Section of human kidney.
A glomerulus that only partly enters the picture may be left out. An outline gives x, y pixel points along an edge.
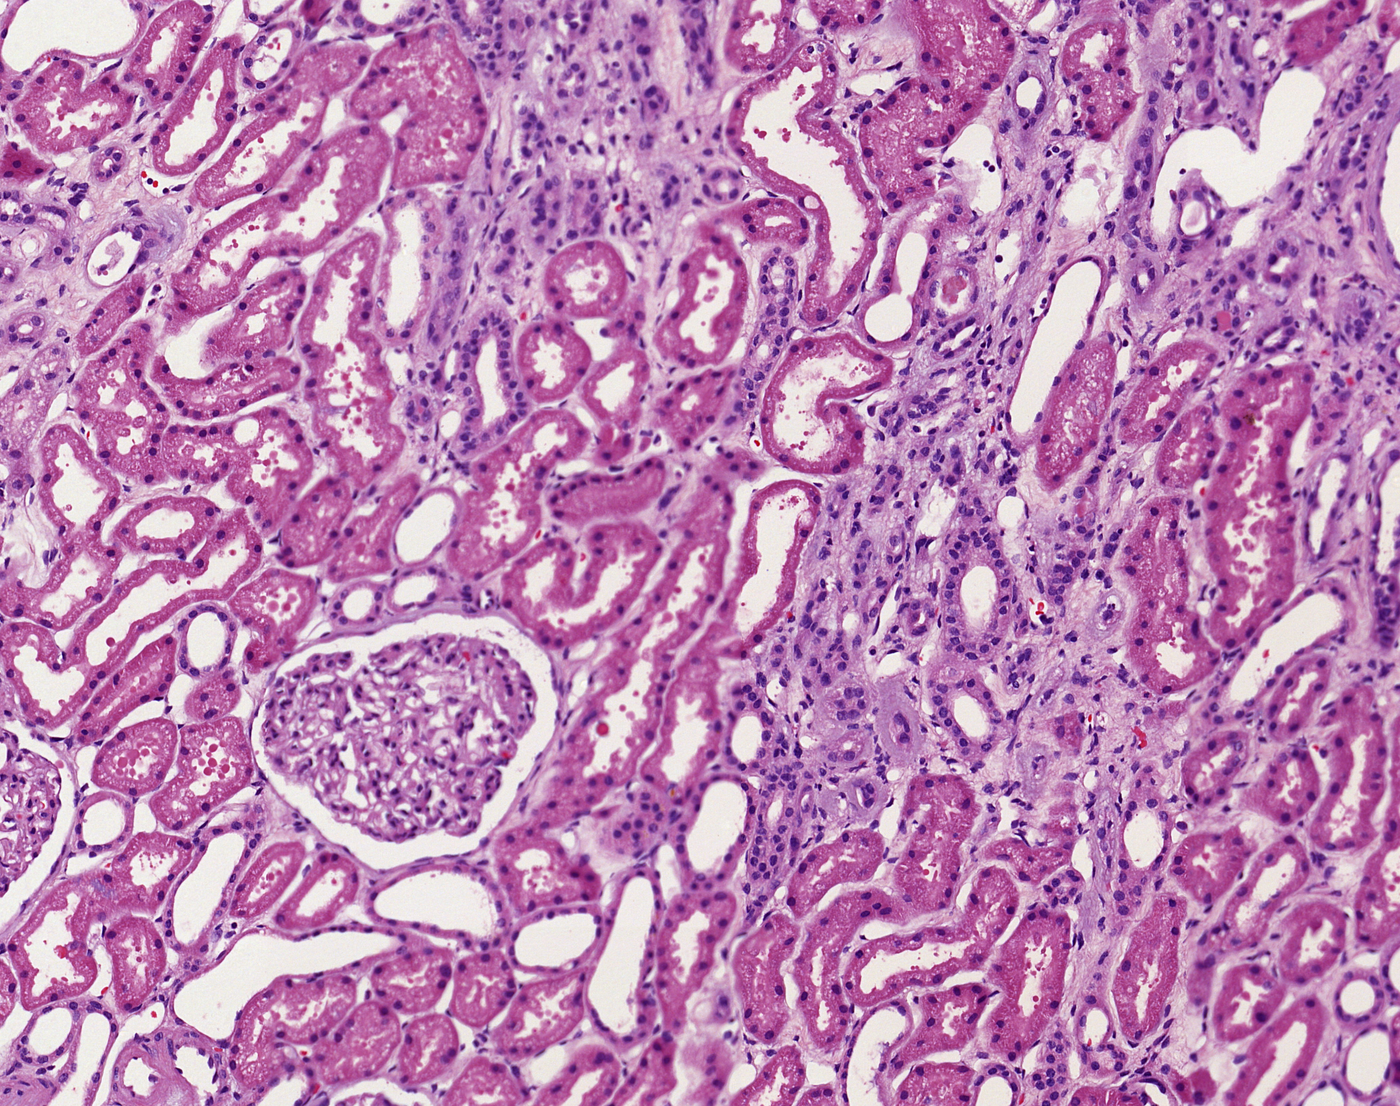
Non-sclerosed glomerulus: 0,705 0,935 73,866 87,820 80,765 56,722 (cut by the edge)
Non-sclerosed glomerulus: 531,615 479,603 369,624 285,657 253,689 246,736 258,780 314,850 355,868 445,863 487,846 552,773 571,692 557,642
2 glomeruli, none sclerotic.